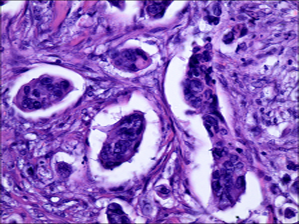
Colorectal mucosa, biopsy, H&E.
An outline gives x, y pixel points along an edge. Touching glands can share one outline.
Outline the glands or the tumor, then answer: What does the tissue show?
Tumor:
(72, 87) (64, 79) (41, 75) (24, 84) (18, 91) (13, 101) (16, 106) (23, 111) (47, 108) (54, 102) (65, 97)
(140, 111) (123, 116) (107, 133) (99, 153) (104, 167) (111, 169) (135, 153) (144, 129) (144, 118)
(108, 205) (106, 214) (109, 223) (129, 223) (127, 214) (121, 209) (118, 204) (111, 203)
(111, 55) (111, 63) (123, 71) (135, 71) (148, 66) (151, 62) (148, 53) (141, 49) (122, 49)
(145, 11) (148, 15) (155, 18) (160, 17) (172, 0) (145, 0) (144, 2)
(208, 43) (193, 49) (187, 64) (184, 94) (196, 112) (202, 115) (211, 139) (214, 160) (211, 185) (214, 204) (216, 207) (224, 209) (234, 204) (243, 193) (244, 171) (242, 163) (237, 160) (235, 150) (240, 144) (232, 138) (220, 113) (214, 80) (209, 75) (212, 51) (211, 44)
Colorectal adenocarcinoma.